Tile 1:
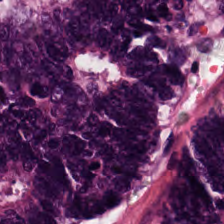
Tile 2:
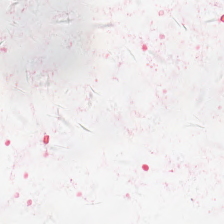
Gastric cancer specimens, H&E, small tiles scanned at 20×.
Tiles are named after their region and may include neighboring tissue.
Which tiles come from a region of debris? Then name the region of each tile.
None of them.
Tile 1: tumor epithelium.
Tile 2: mucus.